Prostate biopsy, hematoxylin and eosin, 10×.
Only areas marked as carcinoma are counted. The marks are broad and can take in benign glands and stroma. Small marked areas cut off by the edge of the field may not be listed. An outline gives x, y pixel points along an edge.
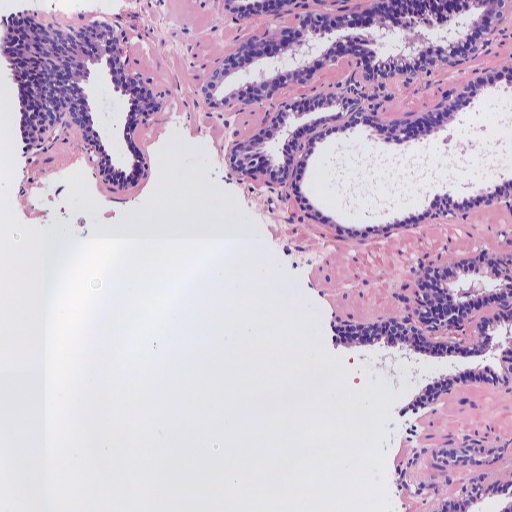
No carcinoma. Benign prostate.